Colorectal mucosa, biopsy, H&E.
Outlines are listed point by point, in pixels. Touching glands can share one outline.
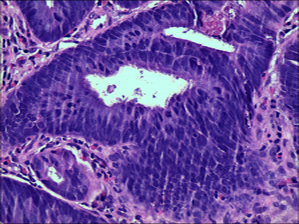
Impression: colorectal adenocarcinoma.
Tumor:
298,0 179,0 131,16 13,87 0,140 88,135 111,147 116,185 158,212 214,214 217,197 259,193 268,170 244,126 272,36
0,176 0,223 107,223 32,185
16,0 35,35 49,42 73,32 84,12 96,3 96,0 54,0 53,6 48,7 45,0
33,157 31,168 44,183 63,195 76,199 84,197 86,187 77,177 75,157 70,151 61,149 40,152
287,47 284,56 285,61 281,68 280,73 281,90 278,94 279,105 282,108 287,109 292,114 294,127 294,146 298,152 298,37